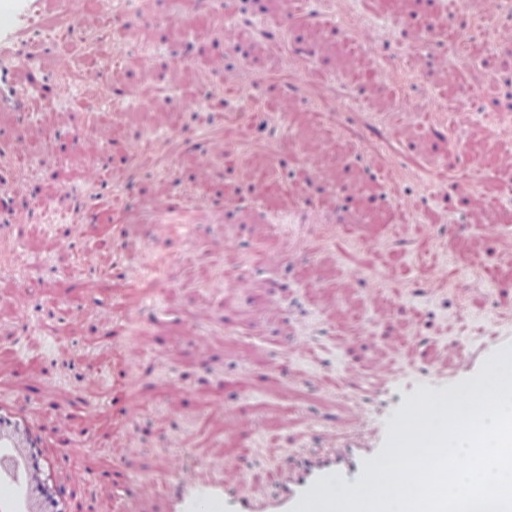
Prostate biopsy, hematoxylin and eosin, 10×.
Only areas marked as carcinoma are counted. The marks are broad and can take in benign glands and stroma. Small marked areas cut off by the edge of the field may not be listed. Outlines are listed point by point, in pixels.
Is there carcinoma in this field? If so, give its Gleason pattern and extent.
No carcinoma. Benign prostate.